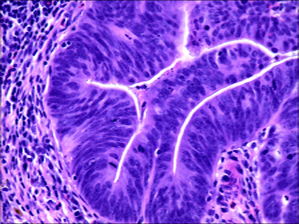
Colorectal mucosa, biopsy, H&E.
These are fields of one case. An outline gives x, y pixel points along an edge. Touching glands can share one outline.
Tumor epithelium in the picture above:
96,0 94,23 54,58 48,101 59,133 82,132 74,176 103,216 135,222 156,149 150,223 199,223 212,158 264,125 298,80 298,0
273,127 269,133 271,139 261,153 264,163 261,168 261,197 267,223 298,223 298,131 285,135
298,98 287,101 282,107 281,120 288,127 298,127
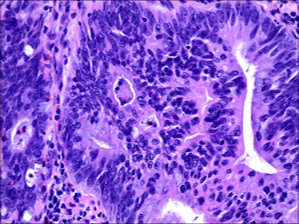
Tumor epithelium in the picture above:
8,5 0,20 0,219 15,209 20,217 33,205 24,175 43,147 43,102 49,99 48,83 37,74 39,33 19,27
90,13 67,82 67,158 77,181 118,206 117,223 298,223 298,49 248,0 183,8 162,25 131,0
Diagnosis: adenocarcinoma.